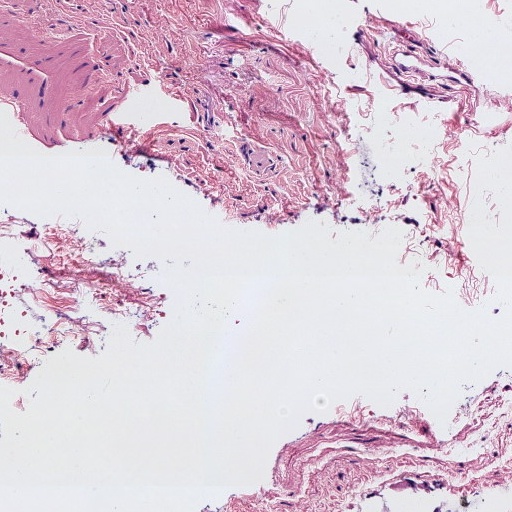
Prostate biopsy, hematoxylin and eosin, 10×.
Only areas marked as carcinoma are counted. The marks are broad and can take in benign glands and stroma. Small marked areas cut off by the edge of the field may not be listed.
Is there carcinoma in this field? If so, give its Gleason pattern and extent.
No carcinoma. Benign prostate.